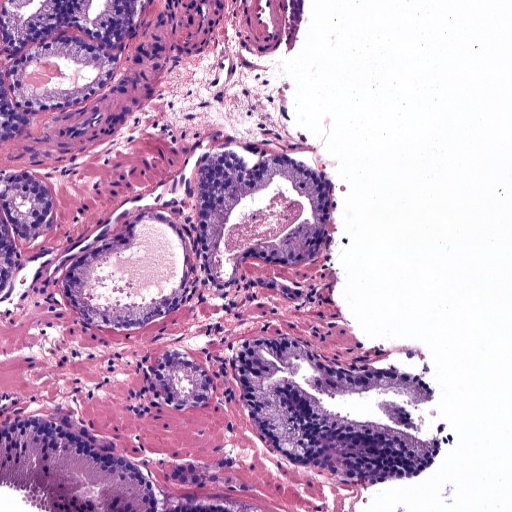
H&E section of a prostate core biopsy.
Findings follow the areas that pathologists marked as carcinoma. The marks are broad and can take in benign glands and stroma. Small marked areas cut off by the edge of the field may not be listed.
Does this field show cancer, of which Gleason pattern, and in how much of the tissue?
Yes: adenocarcinoma of the prostate, Gleason pattern 3.
Pattern 3 in about 30% of the tissue.